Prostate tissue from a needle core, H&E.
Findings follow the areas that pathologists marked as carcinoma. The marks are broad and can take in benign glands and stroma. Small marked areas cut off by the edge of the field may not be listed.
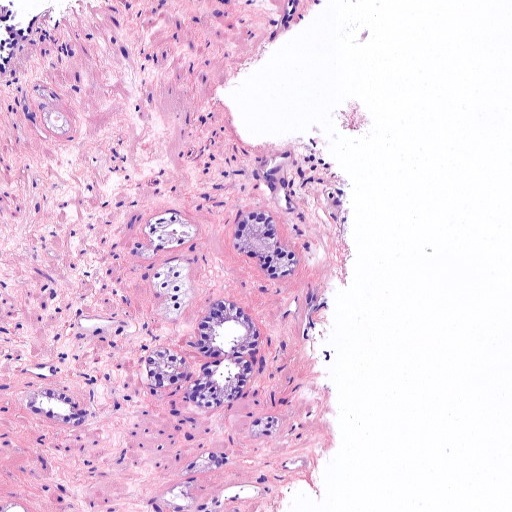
Diagnosis: prostatic adenocarcinoma
Gleason pattern 3: under 5% of the tissue